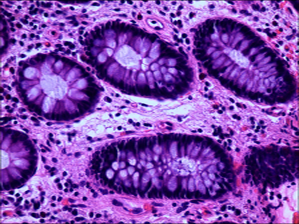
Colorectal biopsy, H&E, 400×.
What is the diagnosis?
Bland colorectal crypts without dysplasia.